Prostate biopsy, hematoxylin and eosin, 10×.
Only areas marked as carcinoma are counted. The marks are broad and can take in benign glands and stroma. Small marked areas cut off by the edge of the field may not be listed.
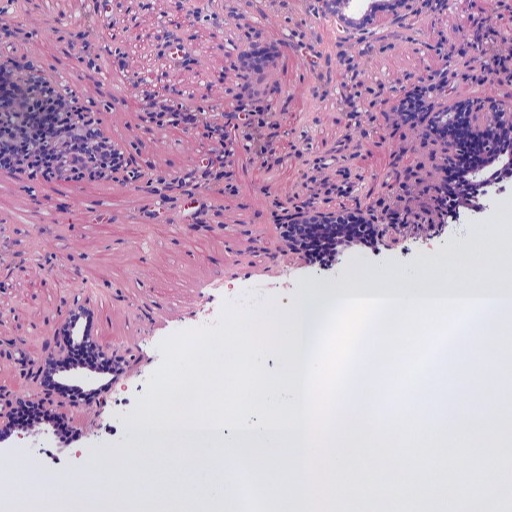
Benign prostatic tissue; no carcinoma.